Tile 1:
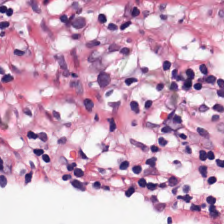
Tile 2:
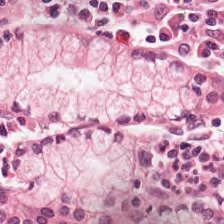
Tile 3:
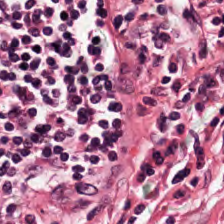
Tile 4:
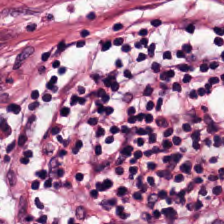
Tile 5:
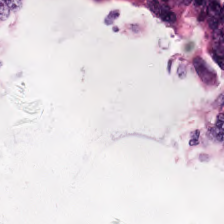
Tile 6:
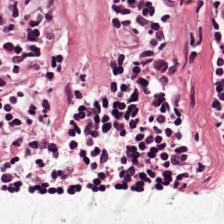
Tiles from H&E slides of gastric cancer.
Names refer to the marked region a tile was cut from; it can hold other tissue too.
Tile 1: lymphocyte aggregate.
Tile 2: normal mucosa.
Tile 3: lymphocyte aggregate.
Tile 4: lymphocyte aggregate.
Tile 5: mucus.
Tile 6: lymphocyte aggregate.